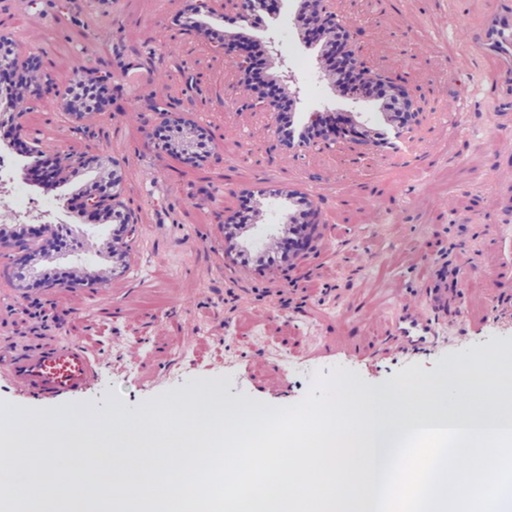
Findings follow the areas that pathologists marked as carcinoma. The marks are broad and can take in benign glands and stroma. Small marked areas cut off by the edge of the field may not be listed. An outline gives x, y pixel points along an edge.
Prostate biopsy, hematoxylin and eosin, 10×.
No carcinoma. Benign prostate.